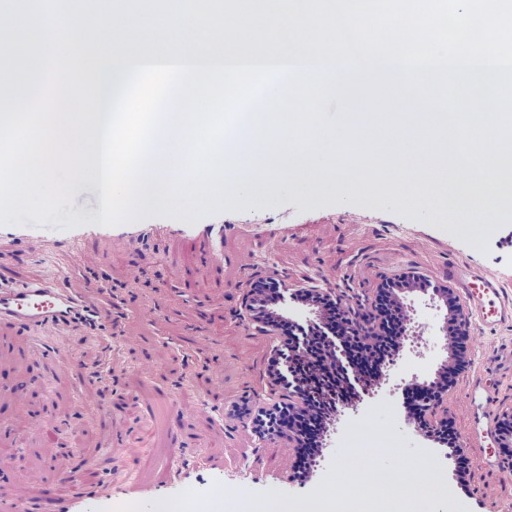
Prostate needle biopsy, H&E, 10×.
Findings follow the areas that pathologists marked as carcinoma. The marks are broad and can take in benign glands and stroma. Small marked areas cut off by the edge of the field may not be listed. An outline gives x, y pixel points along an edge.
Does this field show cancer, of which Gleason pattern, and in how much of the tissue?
Benign prostatic tissue; no carcinoma.